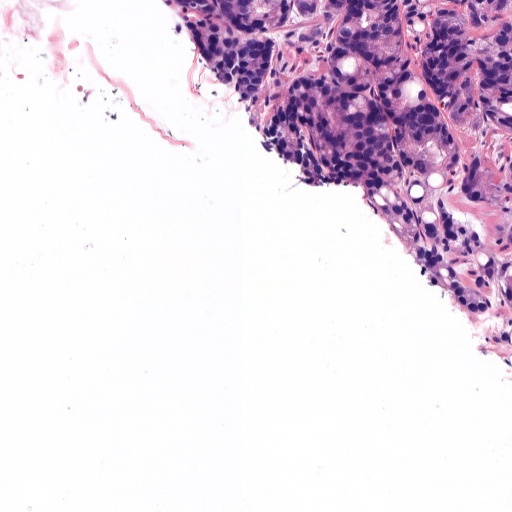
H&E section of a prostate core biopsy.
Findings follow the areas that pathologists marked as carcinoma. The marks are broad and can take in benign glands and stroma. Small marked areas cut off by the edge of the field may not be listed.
Prostatic adenocarcinoma, Gleason pattern 4 in about 10% of the tissue.
Cribriform pattern: absent.